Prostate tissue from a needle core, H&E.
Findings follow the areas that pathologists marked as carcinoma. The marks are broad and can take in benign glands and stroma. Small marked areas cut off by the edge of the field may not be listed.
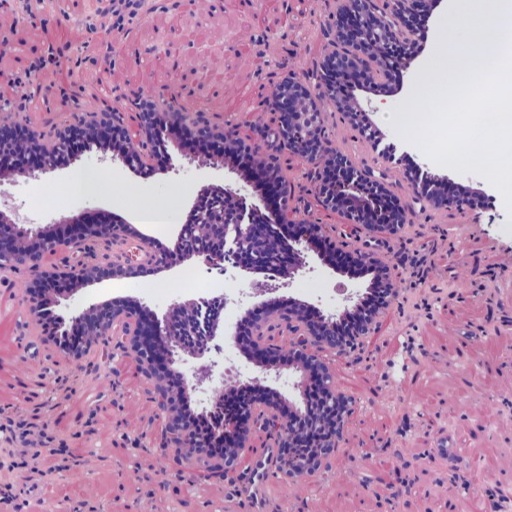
No carcinoma. Benign prostate.